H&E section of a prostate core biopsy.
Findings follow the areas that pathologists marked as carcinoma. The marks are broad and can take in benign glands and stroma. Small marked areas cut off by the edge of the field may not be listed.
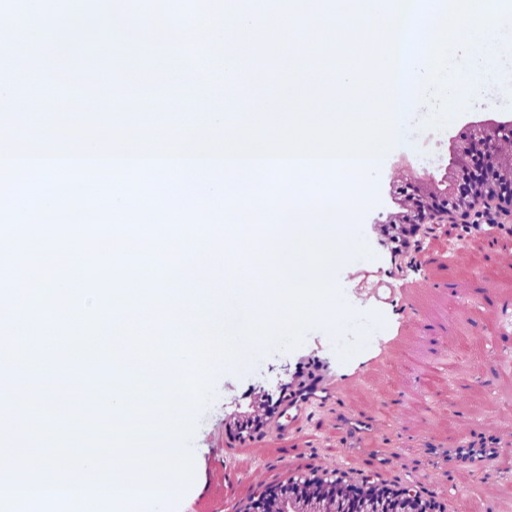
Benign prostatic tissue; no carcinoma.